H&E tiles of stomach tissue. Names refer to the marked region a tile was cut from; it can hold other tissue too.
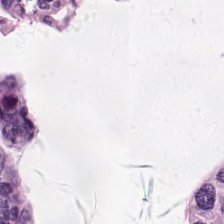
Region of mucin.
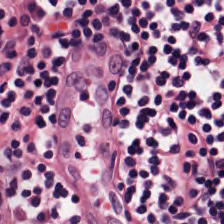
Region of lymphocyte aggregate.
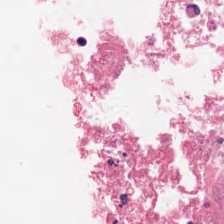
Region of debris.
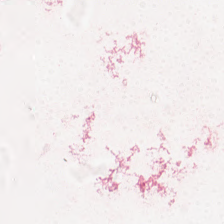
Region of mucin.